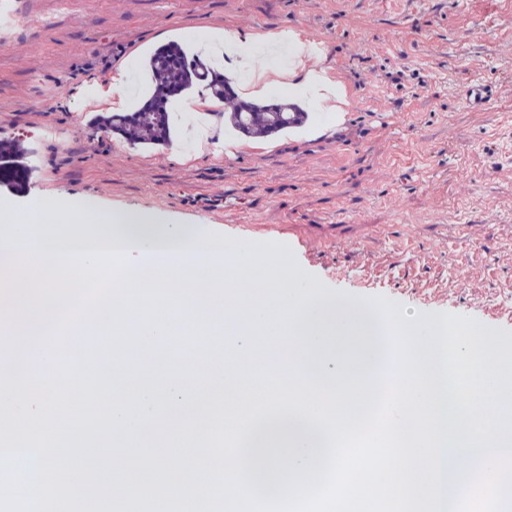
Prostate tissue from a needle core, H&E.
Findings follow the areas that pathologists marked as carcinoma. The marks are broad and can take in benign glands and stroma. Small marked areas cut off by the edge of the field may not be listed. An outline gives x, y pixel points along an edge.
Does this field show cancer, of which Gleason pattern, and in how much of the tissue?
Yes: prostatic adenocarcinoma, Gleason pattern 4.
Pattern 4 in about 5% of the tissue.
Cribriform pattern: absent.
Pattern 4:
0,139 0,186 6,188 17,197 29,195 33,174 28,166 41,160 27,162 23,159 35,155 39,150 24,147 18,137
88,121 95,140 94,146 101,146 100,138 105,133 113,131 135,145 162,144 172,149 174,136 167,102 179,91 192,88 193,79 196,77 211,80 214,94 225,104 233,125 245,136 261,137 261,140 283,130 299,129 306,124 307,114 301,108 291,105 262,108 255,104 244,103 233,93 226,79 207,67 195,53 190,55 188,63 181,48 169,42 158,48 149,59 149,69 155,80 155,86 147,104 138,113 117,118 94,116